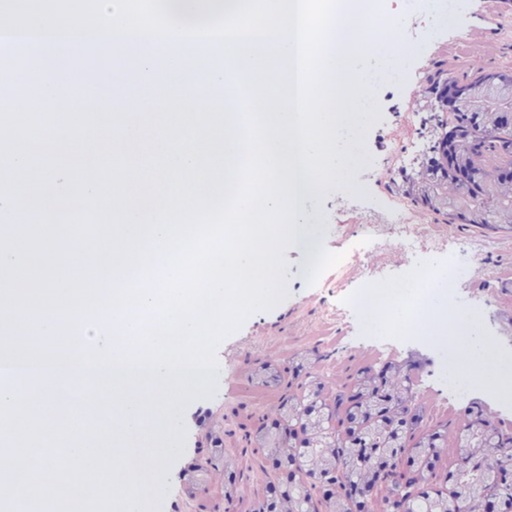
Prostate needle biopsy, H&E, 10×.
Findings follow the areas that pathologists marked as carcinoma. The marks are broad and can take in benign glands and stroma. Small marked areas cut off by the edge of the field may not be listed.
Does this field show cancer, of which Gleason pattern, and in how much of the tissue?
Yes: adenocarcinoma of the prostate, Gleason pattern 4.
Pattern 4 in about 70% of the tissue.
No cribriform glands.